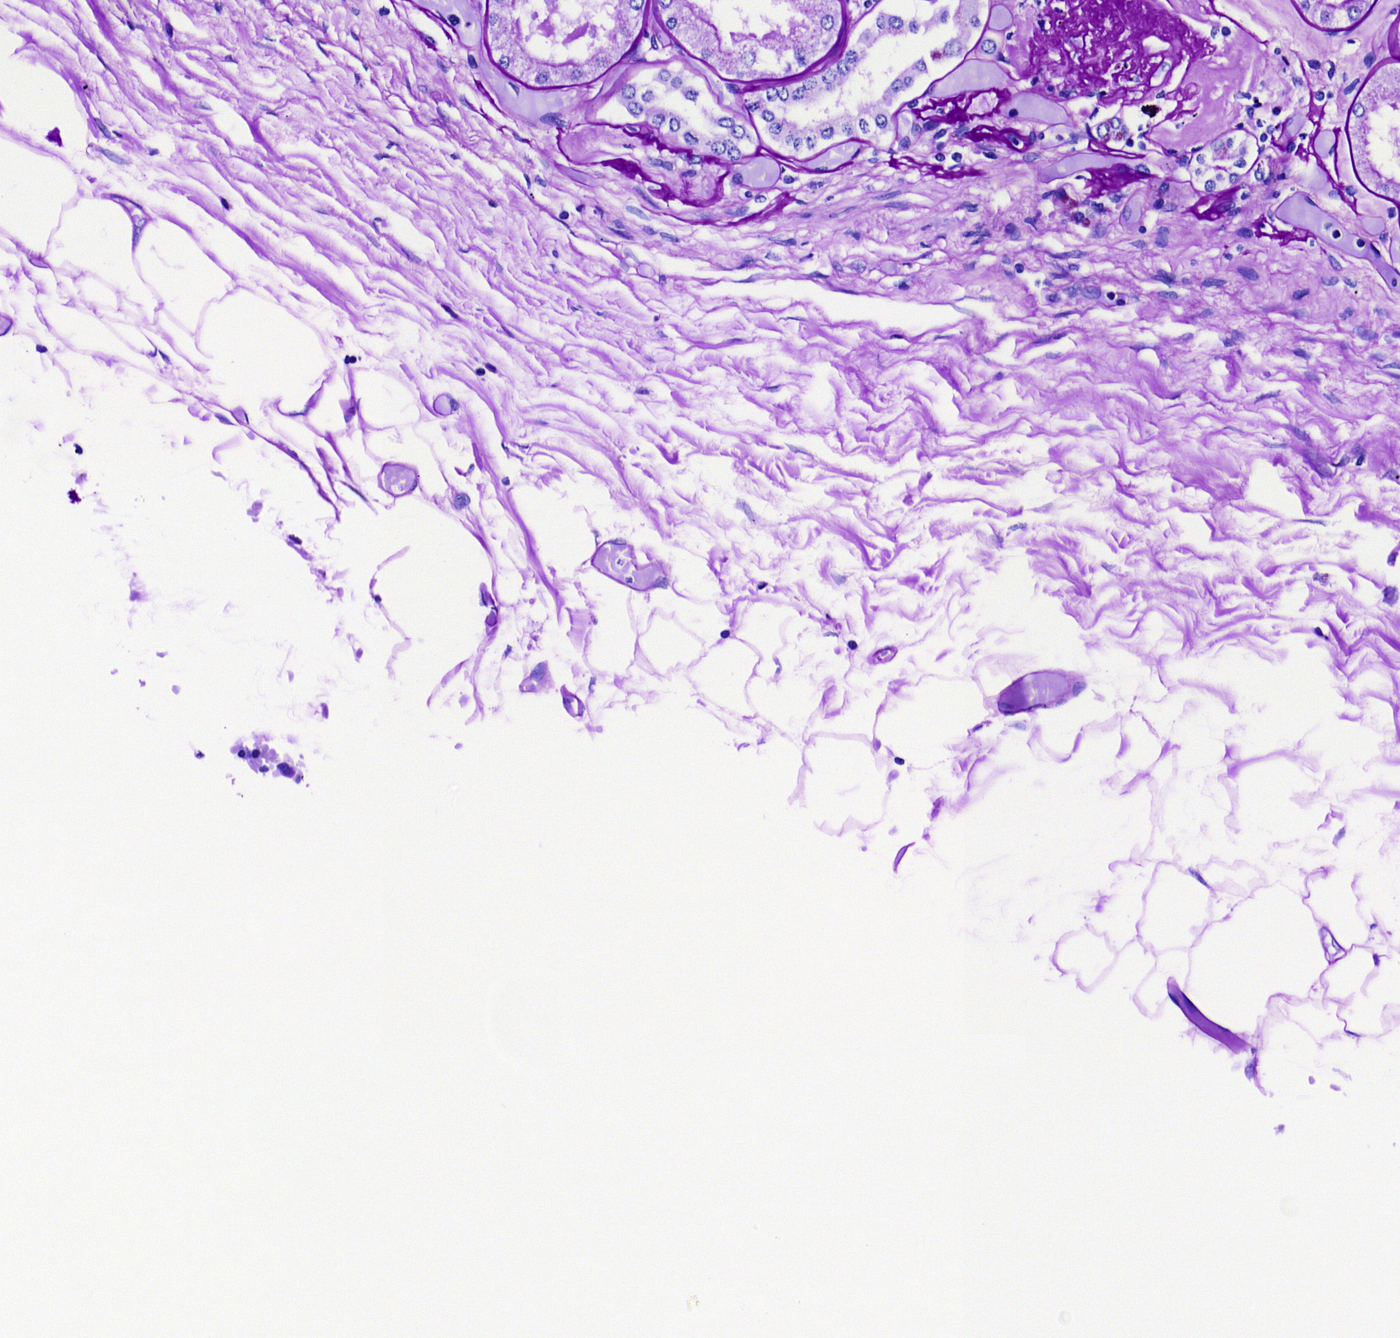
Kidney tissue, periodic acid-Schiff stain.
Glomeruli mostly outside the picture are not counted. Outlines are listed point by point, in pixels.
One sclerotic glomerulus.
Sclerotic:
- (1003, 4) (1022, 73) (1068, 120) (1094, 162) (1168, 168) (1231, 160) (1288, 119) (1286, 51) (1251, 0) (cut by the edge)